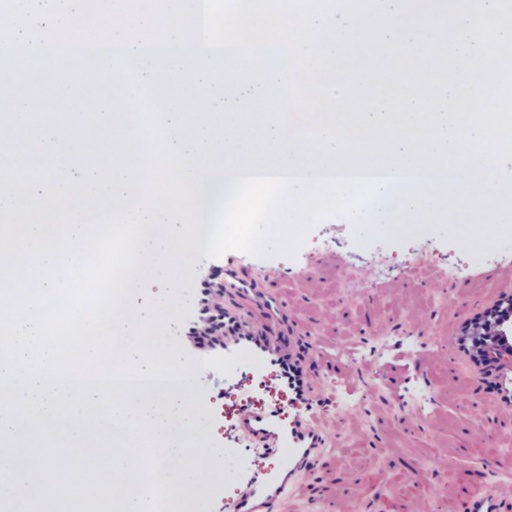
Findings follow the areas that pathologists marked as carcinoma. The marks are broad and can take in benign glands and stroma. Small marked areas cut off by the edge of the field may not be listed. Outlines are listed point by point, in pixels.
H&E section of a prostate core biopsy.
No carcinoma. Benign prostate.